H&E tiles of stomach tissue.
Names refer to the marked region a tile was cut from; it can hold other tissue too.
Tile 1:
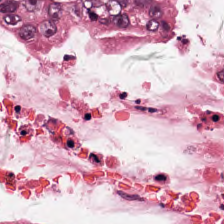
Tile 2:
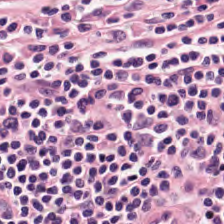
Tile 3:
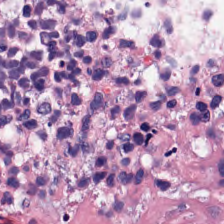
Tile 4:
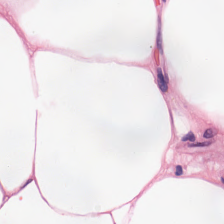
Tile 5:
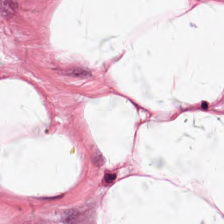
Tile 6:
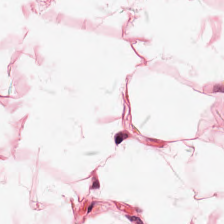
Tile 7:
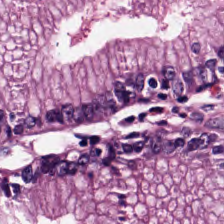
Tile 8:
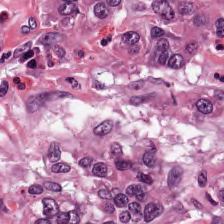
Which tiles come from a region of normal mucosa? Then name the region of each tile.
Tile 7.
Tile 1: mucus.
Tile 2: lymphocyte aggregate.
Tile 3: debris.
Tile 4: adipose tissue.
Tile 5: adipose tissue.
Tile 6: adipose tissue.
Tile 7: normal mucosa.
Tile 8: tumor epithelium.